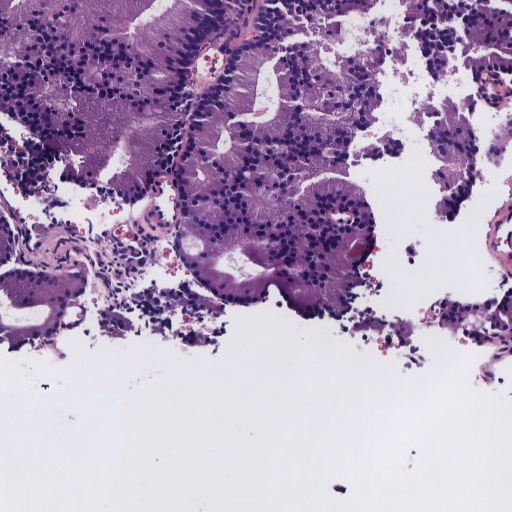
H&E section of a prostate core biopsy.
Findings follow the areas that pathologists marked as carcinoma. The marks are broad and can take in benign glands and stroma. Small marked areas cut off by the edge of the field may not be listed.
Adenocarcinoma, Gleason pattern 4 in about 60% of the tissue.
There is a cribriform component.